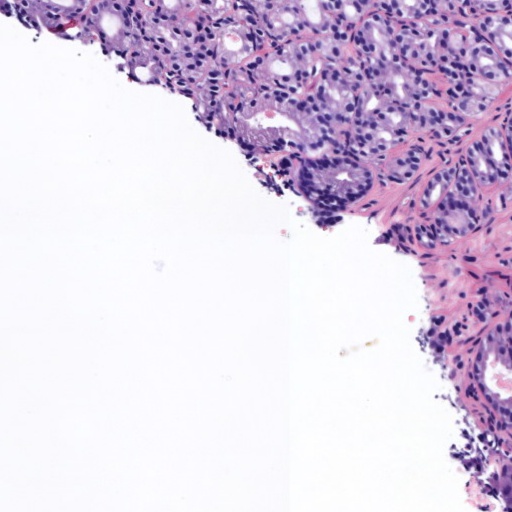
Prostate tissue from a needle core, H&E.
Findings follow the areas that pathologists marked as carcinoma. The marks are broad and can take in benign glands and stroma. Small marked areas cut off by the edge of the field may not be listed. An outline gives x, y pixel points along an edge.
Adenocarcinoma of the prostate, Gleason pattern 4 in about 60% of the tissue.
No cribriform glands.
Pattern 4:
37,0 59,34 271,147 330,223 380,208 425,130 511,108 511,0